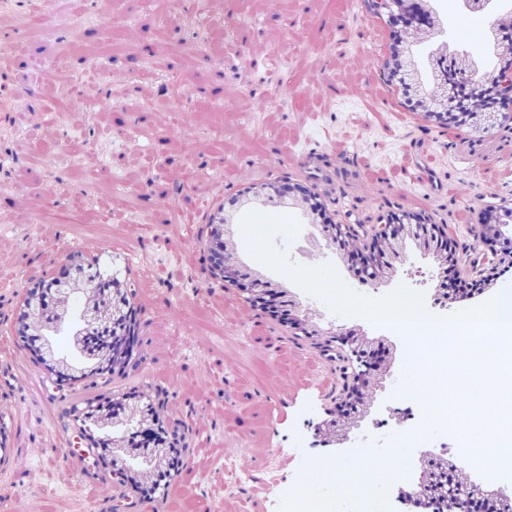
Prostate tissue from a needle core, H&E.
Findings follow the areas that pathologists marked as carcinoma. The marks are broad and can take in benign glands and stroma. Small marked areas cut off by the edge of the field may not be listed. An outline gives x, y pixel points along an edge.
No carcinoma. Benign prostate.